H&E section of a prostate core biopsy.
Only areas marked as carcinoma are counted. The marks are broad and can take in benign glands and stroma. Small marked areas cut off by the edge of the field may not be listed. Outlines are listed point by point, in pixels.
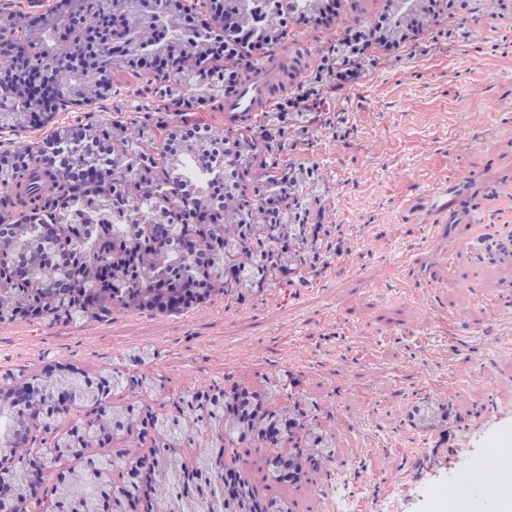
Adenocarcinoma, Gleason pattern 4 in about 60% of the tissue.
Pattern 4:
0,353 0,511 304,506 304,447 279,413 238,384 200,369 108,373 82,361
0,333 129,337 301,298 332,223 308,147 320,102 511,19 511,0 0,0